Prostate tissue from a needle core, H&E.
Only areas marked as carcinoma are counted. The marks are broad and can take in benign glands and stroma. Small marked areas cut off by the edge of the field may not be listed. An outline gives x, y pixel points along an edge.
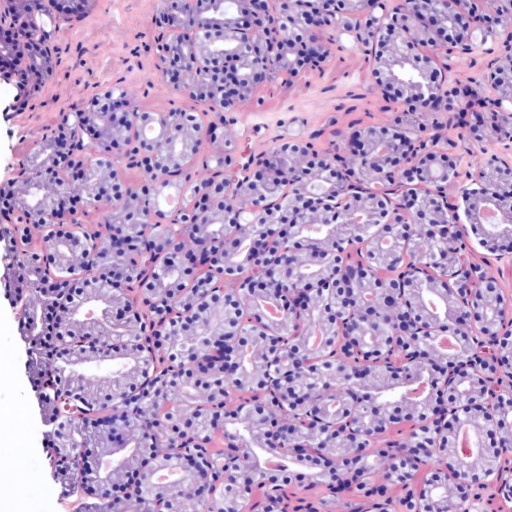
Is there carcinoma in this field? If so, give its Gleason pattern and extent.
Yes: adenocarcinoma, Gleason pattern 4.
Pattern 4 in nearly all of the tissue.
Pattern 4:
91,0 0,0 0,76 28,108 46,87 56,37 88,11
168,0 141,27 152,101 64,109 4,197 79,509 511,511 511,0